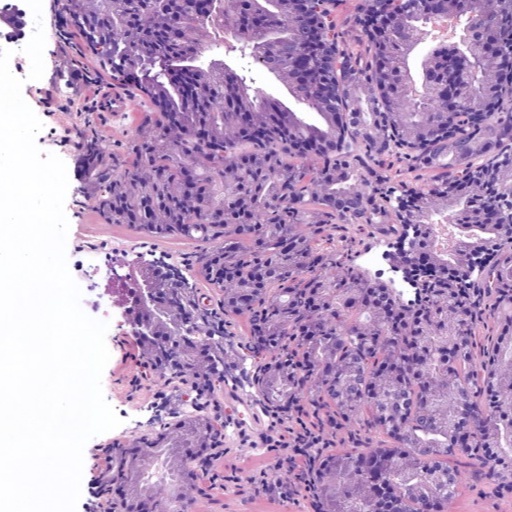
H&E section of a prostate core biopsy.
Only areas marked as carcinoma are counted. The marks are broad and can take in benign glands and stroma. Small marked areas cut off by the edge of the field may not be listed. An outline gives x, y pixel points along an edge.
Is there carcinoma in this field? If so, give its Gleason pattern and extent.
Yes: prostatic adenocarcinoma, Gleason pattern 4.
Pattern 4 in about 65% of the tissue.
No cribriform glands.
Pattern 4:
511,84 448,165 217,153 163,122 107,137 76,212 151,419 98,511 511,511